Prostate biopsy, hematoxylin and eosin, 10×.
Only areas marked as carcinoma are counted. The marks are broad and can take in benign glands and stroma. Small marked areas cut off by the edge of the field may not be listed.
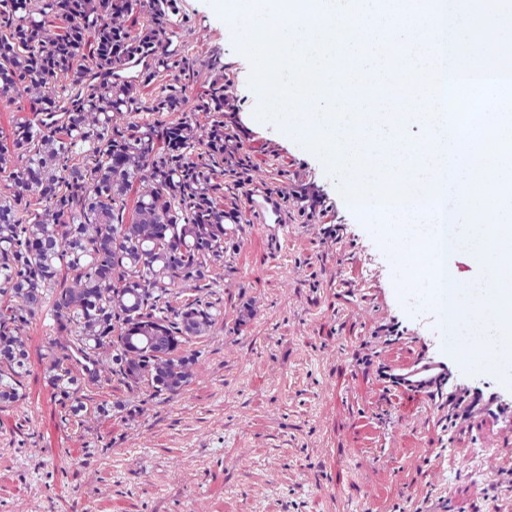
Prostatic adenocarcinoma, Gleason pattern 4 in about 35% of the tissue.